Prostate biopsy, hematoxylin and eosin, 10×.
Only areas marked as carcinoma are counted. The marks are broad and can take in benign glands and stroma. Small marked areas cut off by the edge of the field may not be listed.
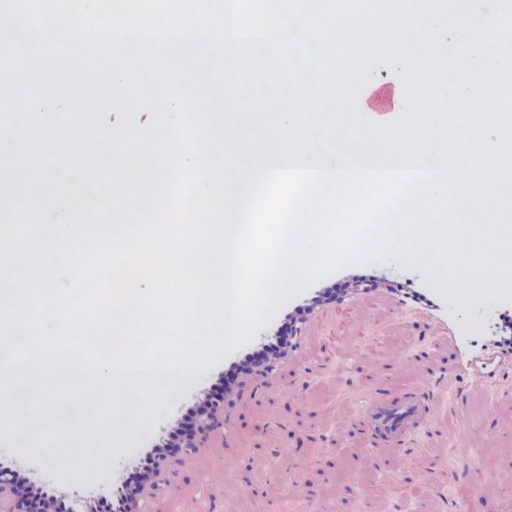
No carcinoma. Benign prostate.